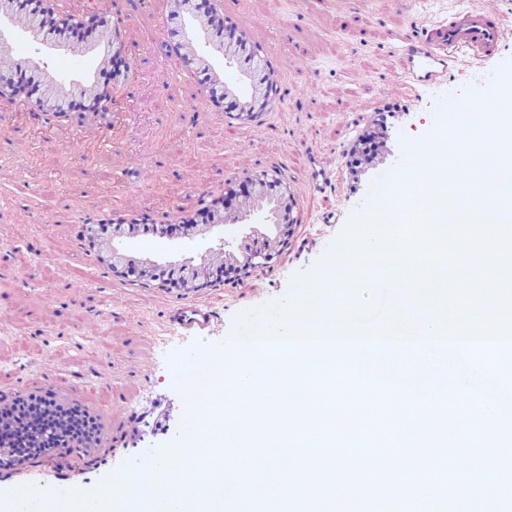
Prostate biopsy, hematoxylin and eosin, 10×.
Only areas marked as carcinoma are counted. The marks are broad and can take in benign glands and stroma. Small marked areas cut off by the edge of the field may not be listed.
No carcinoma. Benign prostate.